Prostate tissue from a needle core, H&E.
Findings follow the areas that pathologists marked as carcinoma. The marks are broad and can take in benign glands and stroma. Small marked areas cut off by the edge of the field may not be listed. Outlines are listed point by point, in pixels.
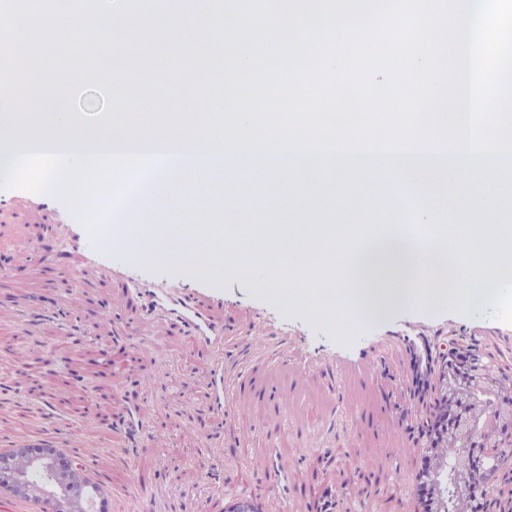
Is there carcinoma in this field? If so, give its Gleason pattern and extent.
Yes: adenocarcinoma, Gleason pattern 3.
Pattern 3 in about 20% of the tissue.
Pattern 3:
0,456 0,490 23,495 50,511 111,511 108,495 77,469 72,456 52,442 26,442
395,324 425,459 415,481 419,511 509,511 511,349 473,329 430,333